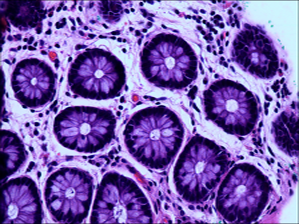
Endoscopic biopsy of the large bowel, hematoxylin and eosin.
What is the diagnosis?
Benign colorectal glands without dysplasia.